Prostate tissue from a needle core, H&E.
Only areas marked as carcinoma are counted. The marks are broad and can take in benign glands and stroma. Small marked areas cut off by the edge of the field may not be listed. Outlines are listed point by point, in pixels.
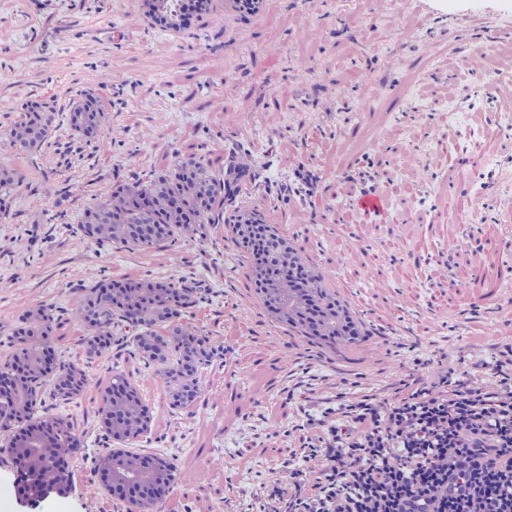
Diagnosis: adenocarcinoma
Gleason pattern 3: about 35% of the tissue
Pattern 3:
0,474 34,506 75,488 89,511 162,511 175,478 160,447 201,415 202,380 266,331 293,366 387,346 410,353 511,337 511,321 471,311 367,317 263,218 229,203 225,166 105,162 67,195 68,227 100,254 161,266 76,271 58,290 0,307
83,83 36,79 0,86 0,271 6,226 22,191 18,172 40,161 78,156 96,139 107,115 100,95